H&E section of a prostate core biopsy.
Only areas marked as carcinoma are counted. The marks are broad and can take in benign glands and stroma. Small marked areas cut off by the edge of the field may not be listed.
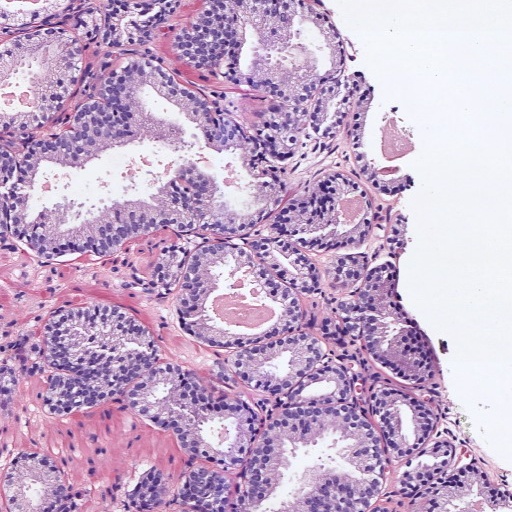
Adenocarcinoma, Gleason pattern 3 in nearly all of the tissue.